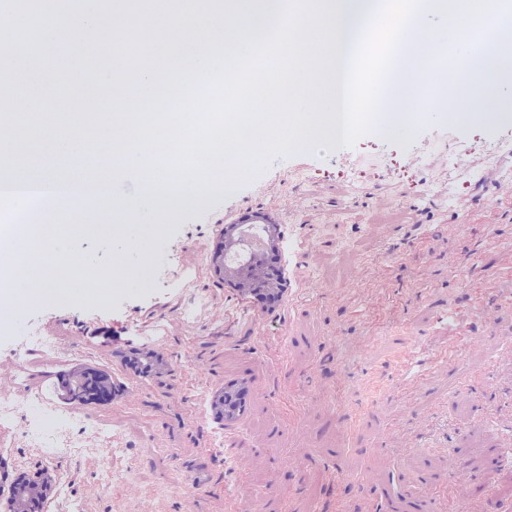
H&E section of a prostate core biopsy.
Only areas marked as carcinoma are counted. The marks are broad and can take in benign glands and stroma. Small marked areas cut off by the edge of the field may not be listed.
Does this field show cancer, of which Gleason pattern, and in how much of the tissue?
Yes: prostatic adenocarcinoma, Gleason pattern 3.
Pattern 3 in about 35% of the tissue.